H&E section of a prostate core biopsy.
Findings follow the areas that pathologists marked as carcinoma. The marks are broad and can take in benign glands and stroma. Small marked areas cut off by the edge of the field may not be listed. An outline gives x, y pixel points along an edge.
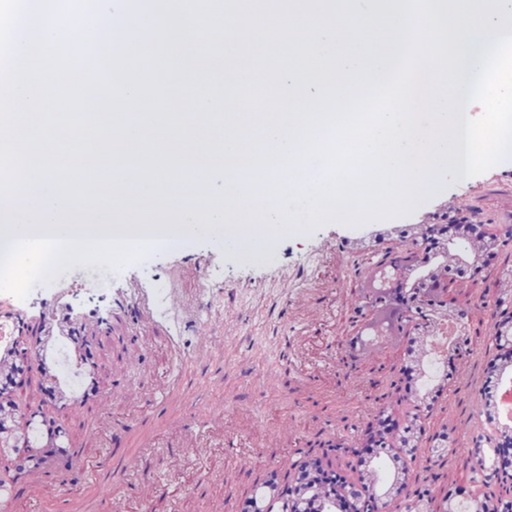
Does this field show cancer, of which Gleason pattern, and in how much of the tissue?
Yes: adenocarcinoma, Gleason pattern 4.
Pattern 4 in about 40% of the tissue.
Cribriform pattern: absent.
Pattern 4:
(54, 306) (40, 313) (35, 326) (0, 306) (0, 511) (30, 481) (73, 477) (76, 455) (65, 413) (102, 393) (100, 352) (89, 321)
(495, 227) (478, 216) (464, 215) (431, 227) (421, 237) (349, 238) (338, 246) (337, 252) (344, 255) (395, 252) (364, 277) (366, 292) (344, 320) (347, 340) (340, 358) (347, 364) (369, 366) (404, 352) (404, 371) (396, 389) (407, 403) (407, 432) (387, 431) (339, 455) (314, 453) (275, 473) (264, 471) (246, 493) (242, 511) (244, 503) (245, 511) (396, 511) (396, 502) (409, 486) (411, 459) (424, 452) (430, 468) (404, 500) (402, 511) (404, 503) (405, 511) (511, 511) (509, 253) (496, 271) (491, 296) (491, 347) (478, 387) (476, 433) (462, 460) (462, 474) (445, 489) (440, 478) (455, 458) (455, 433) (444, 427) (430, 429) (426, 422) (443, 385) (473, 364) (478, 322) (467, 302) (429, 298) (453, 279) (478, 284) (502, 256)